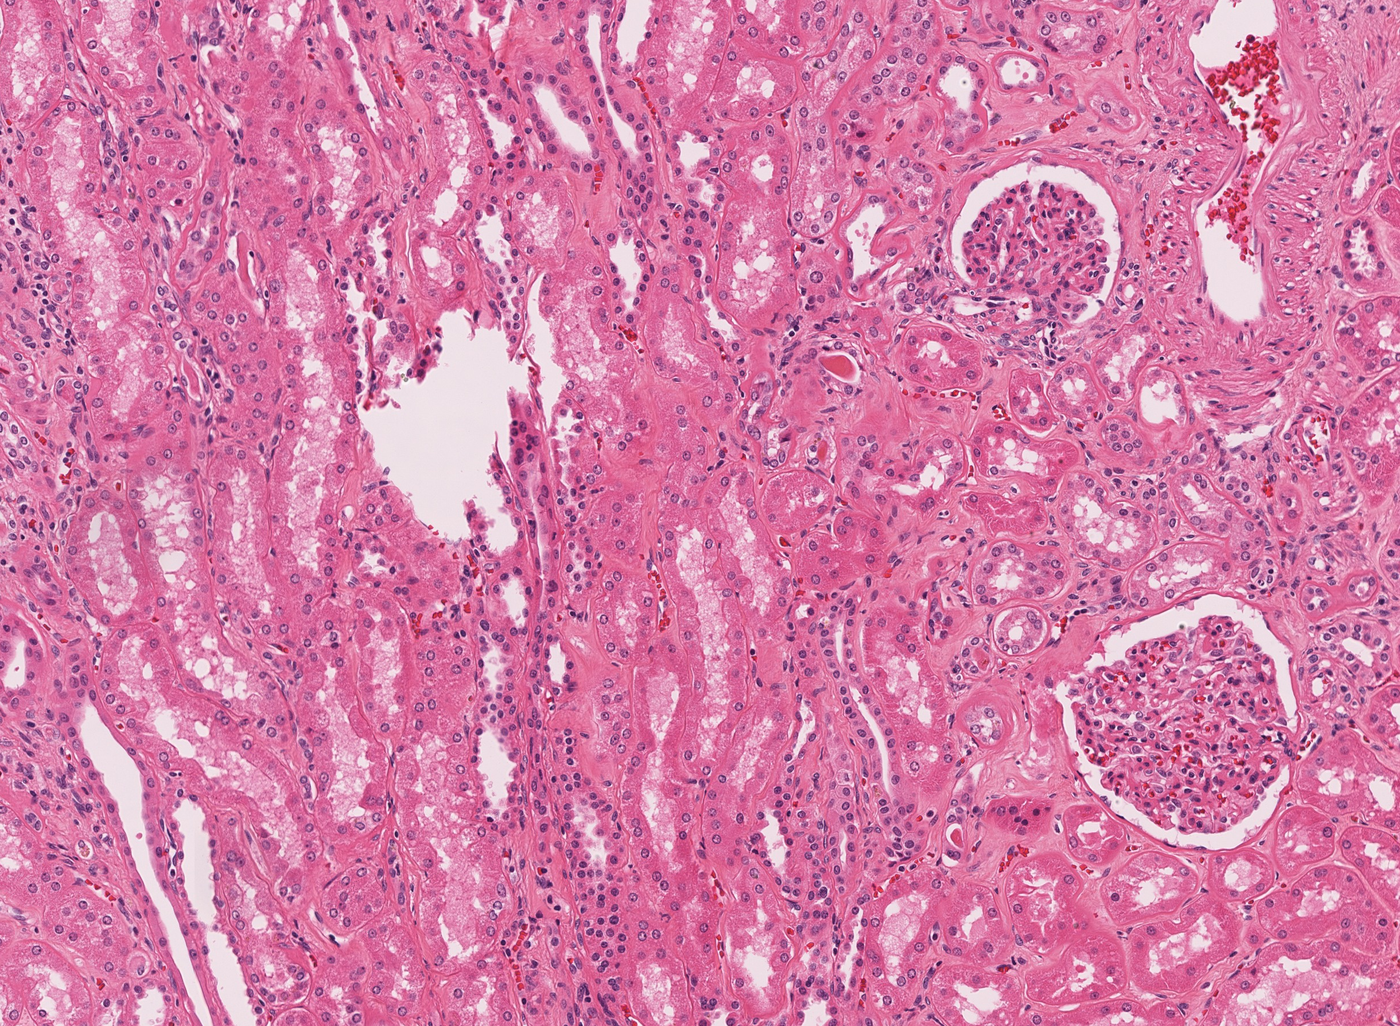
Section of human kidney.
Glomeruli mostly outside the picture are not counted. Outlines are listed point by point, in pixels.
Normal glomerulus: 1015,145 964,179 946,208 944,255 998,324 1038,344 1085,336 1117,301 1132,260 1128,206 1107,165 1063,145
Normal glomerulus: 1215,583 1077,639 1047,678 1052,727 1091,818 1127,848 1175,860 1272,844 1307,804 1327,722 1319,664 1299,620
2 glomeruli, none sclerosed.